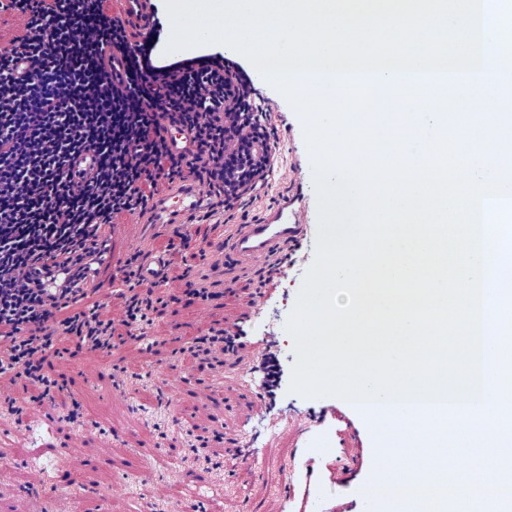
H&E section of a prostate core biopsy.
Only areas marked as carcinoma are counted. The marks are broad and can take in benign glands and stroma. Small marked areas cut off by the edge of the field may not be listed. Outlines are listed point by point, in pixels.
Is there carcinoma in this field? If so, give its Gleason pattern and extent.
No carcinoma. Benign prostate.